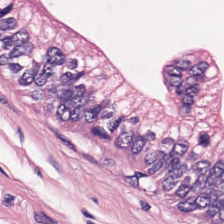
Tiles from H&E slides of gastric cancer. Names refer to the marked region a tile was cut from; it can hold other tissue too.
Tissue class: normal mucosa.
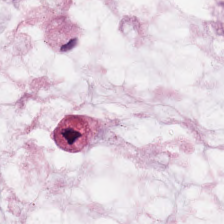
Tissue class: mucus.
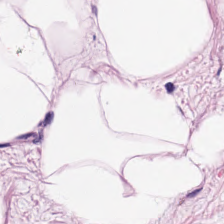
Tissue class: adipose tissue.
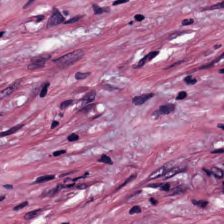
Tissue class: stroma.
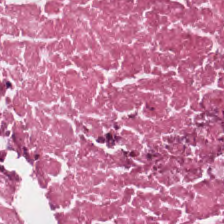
Tissue class: debris.
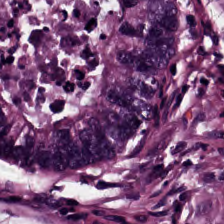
Tissue class: tumor epithelium.